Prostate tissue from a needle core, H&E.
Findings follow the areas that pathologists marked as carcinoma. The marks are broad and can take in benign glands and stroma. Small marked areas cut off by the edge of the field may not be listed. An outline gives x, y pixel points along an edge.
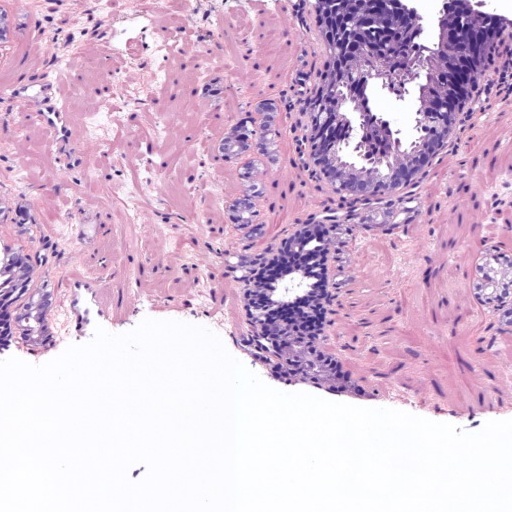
Adenocarcinoma of the prostate, Gleason pattern 4 in under 5% of the tissue.
No cribriform glands.
Pattern 4:
275,96 257,98 252,114 241,115 228,122 215,141 218,158 238,166 234,175 239,188 228,203 226,219 236,233 246,233 258,225 263,210 257,202 266,197 261,179 267,172 277,178 286,165 284,152 279,146 283,108 280,99